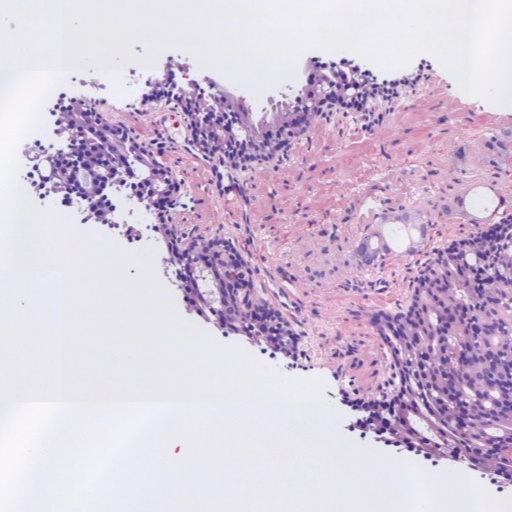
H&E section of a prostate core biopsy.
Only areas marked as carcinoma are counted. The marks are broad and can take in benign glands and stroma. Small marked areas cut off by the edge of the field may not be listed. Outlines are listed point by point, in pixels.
Prostatic adenocarcinoma, Gleason pattern 4 in about 60% of the tissue.
There is a cribriform component.
Pattern 4:
52,103 61,139 35,142 34,149 57,190 86,222 113,223 115,205 105,190 142,172 132,190 157,223 164,270 191,317 216,329 225,340 243,338 260,355 289,370 326,371 366,442 423,460 463,465 482,479 511,484 511,213 487,224 505,208 503,192 488,178 511,168 506,148 511,144 511,123 453,142 447,164 473,180 447,201 437,202 434,213 400,204 374,216 354,239 350,258 371,268 386,254 421,251 442,218 487,226 469,239 437,244 422,253 398,297 384,308 368,310 366,325 387,387 377,406 365,408 330,370 297,357 297,325 289,313 267,300 257,280 257,261 235,237 182,234 168,241 168,209 186,198 191,185 173,161 193,160 208,179 212,199 247,208 239,166 274,159 313,118 356,116 397,101 424,84 435,66 429,58 417,61 410,71 379,80 340,58 314,56 301,64 300,81 287,94 261,107 255,123 243,96 212,84 208,77 200,84 184,85 179,63 166,56 160,73 151,74 148,91 127,106 111,108 73,99